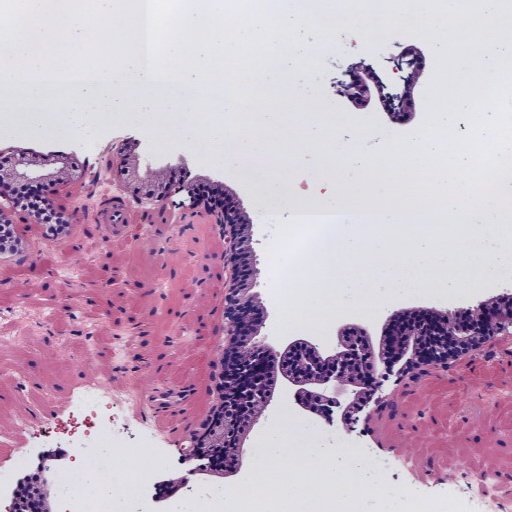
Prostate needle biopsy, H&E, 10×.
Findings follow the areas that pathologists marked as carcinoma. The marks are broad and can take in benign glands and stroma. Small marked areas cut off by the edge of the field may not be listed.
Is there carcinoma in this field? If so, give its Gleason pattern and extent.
No carcinoma. Benign prostate.